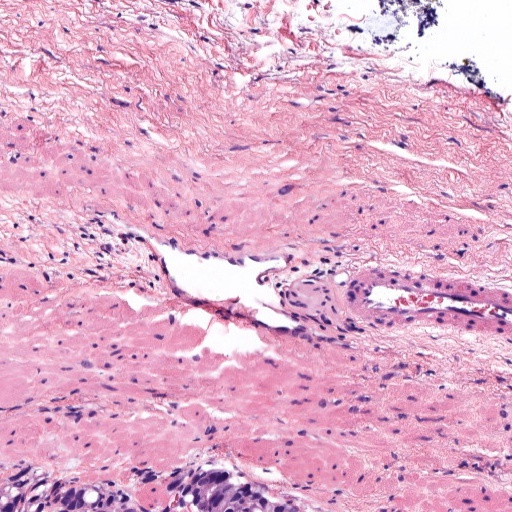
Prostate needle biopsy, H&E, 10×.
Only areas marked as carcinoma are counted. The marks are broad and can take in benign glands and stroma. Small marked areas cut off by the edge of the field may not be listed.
Adenocarcinoma, Gleason pattern 4 in under 5% of the tissue.
Cribriform pattern: absent.